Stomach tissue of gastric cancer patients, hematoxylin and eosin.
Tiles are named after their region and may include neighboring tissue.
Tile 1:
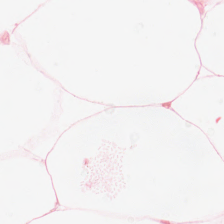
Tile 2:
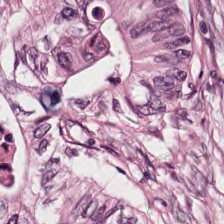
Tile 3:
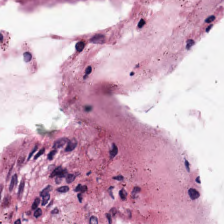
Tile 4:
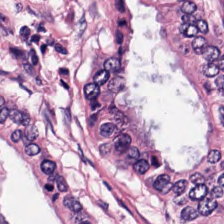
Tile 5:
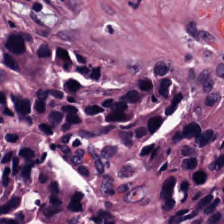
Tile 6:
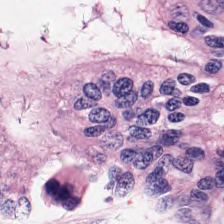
Tile 1: adipose tissue.
Tile 2: tumor epithelium.
Tile 3: mucin.
Tile 4: tumor epithelium.
Tile 5: tumor epithelium.
Tile 6: tumor epithelium.